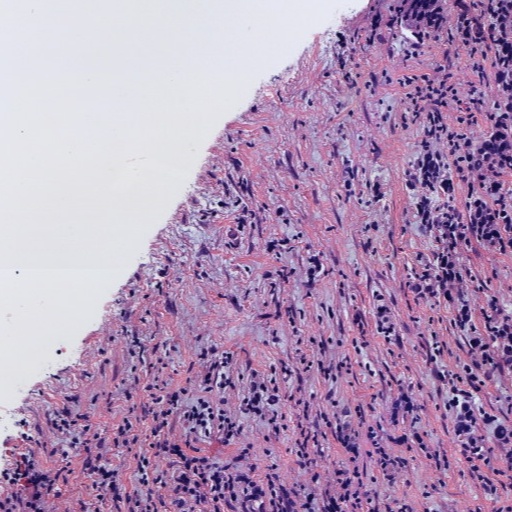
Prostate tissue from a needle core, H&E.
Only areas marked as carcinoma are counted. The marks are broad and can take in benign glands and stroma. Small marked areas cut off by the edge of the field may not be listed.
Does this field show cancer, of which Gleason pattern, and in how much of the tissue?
Yes: prostatic adenocarcinoma, Gleason pattern 5.
Pattern 5 in nearly all of the tissue.